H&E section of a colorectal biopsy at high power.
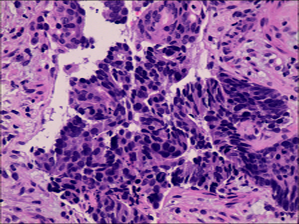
The findings are those of adenocarcinoma.